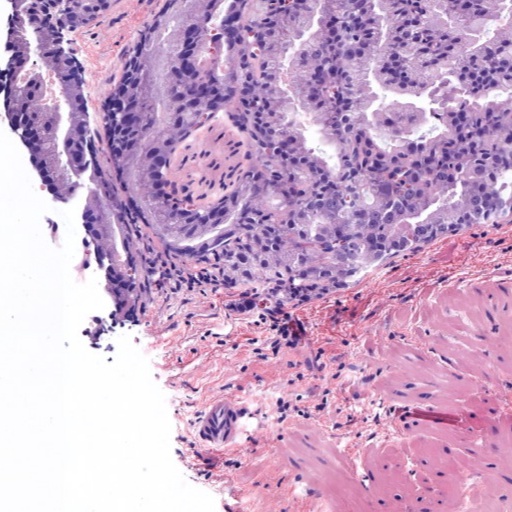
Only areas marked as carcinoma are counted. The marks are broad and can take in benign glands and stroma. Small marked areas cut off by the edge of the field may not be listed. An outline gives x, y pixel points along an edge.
H&E section of a prostate core biopsy.
Adenocarcinoma of the prostate, Gleason pattern 4 in about 60% of the tissue.
Pattern 4:
(12, 0) (27, 127) (114, 276) (295, 295) (511, 217) (511, 0)